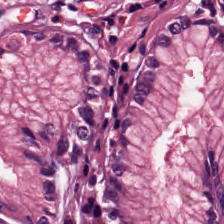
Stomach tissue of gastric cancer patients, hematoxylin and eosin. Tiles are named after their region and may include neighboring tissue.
Normal mucosa.
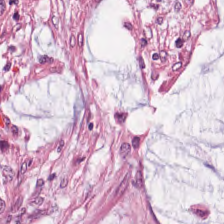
Mucus.
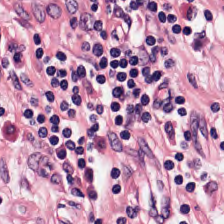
Lymphocyte aggregate.
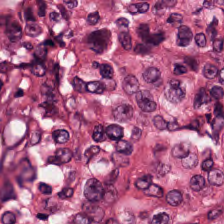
Tumor epithelium.
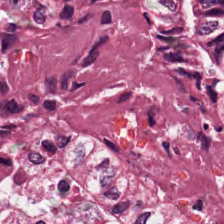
Debris.
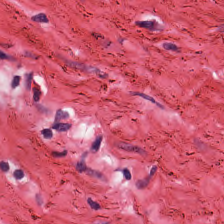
Muscle.